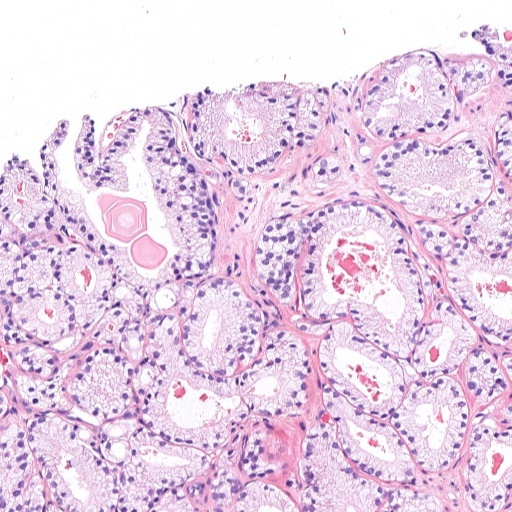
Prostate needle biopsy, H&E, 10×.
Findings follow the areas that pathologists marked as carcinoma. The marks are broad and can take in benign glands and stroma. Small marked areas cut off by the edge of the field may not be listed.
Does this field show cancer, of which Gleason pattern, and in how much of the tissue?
Yes: prostatic adenocarcinoma, Gleason pattern 3.
Pattern 3 in about 80% of the tissue.